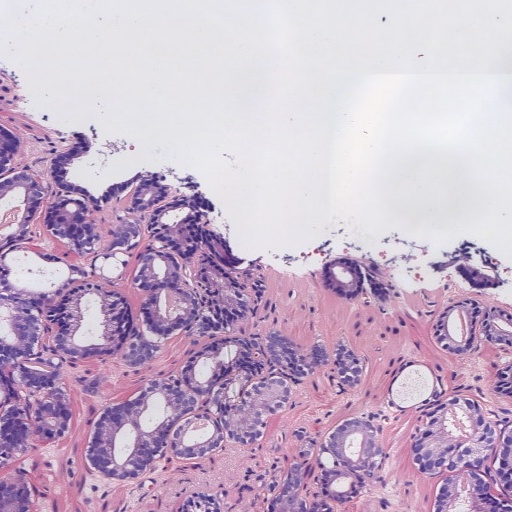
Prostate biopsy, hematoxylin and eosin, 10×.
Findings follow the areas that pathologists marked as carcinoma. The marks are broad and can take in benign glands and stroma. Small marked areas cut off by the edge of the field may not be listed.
Adenocarcinoma of the prostate, Gleason pattern 3 in about 80% of the tissue.